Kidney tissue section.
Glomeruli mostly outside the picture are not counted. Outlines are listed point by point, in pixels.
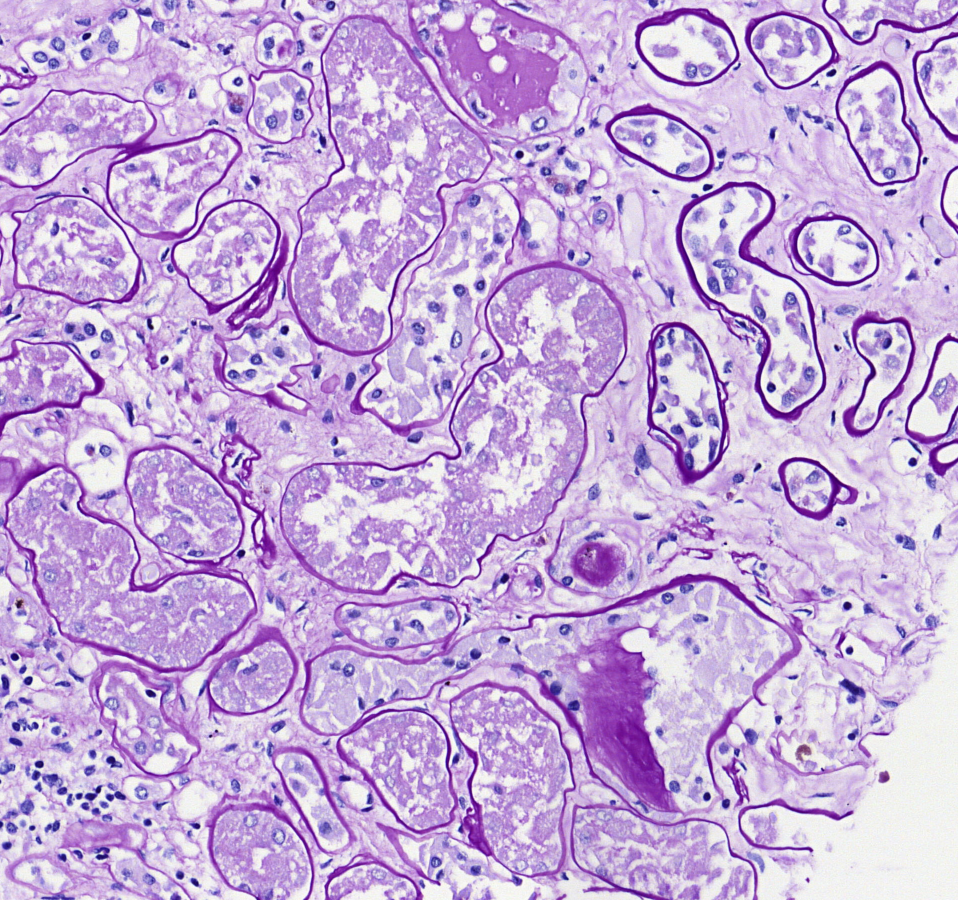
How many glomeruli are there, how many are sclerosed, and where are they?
No glomeruli in this field.